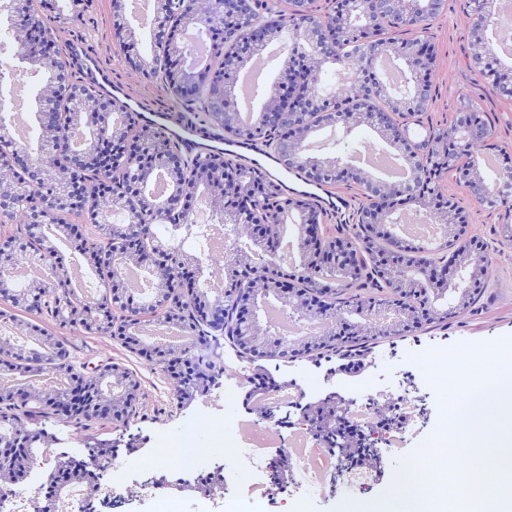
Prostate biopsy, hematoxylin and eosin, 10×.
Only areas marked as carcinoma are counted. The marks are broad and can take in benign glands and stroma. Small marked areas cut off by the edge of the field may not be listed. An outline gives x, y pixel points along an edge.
Adenocarcinoma, Gleason pattern 3 in nearly all of the tissue.
Pattern 3:
0,0 0,511 230,486 222,461 108,483 225,382 260,479 423,431 411,369 335,380 511,329 511,0